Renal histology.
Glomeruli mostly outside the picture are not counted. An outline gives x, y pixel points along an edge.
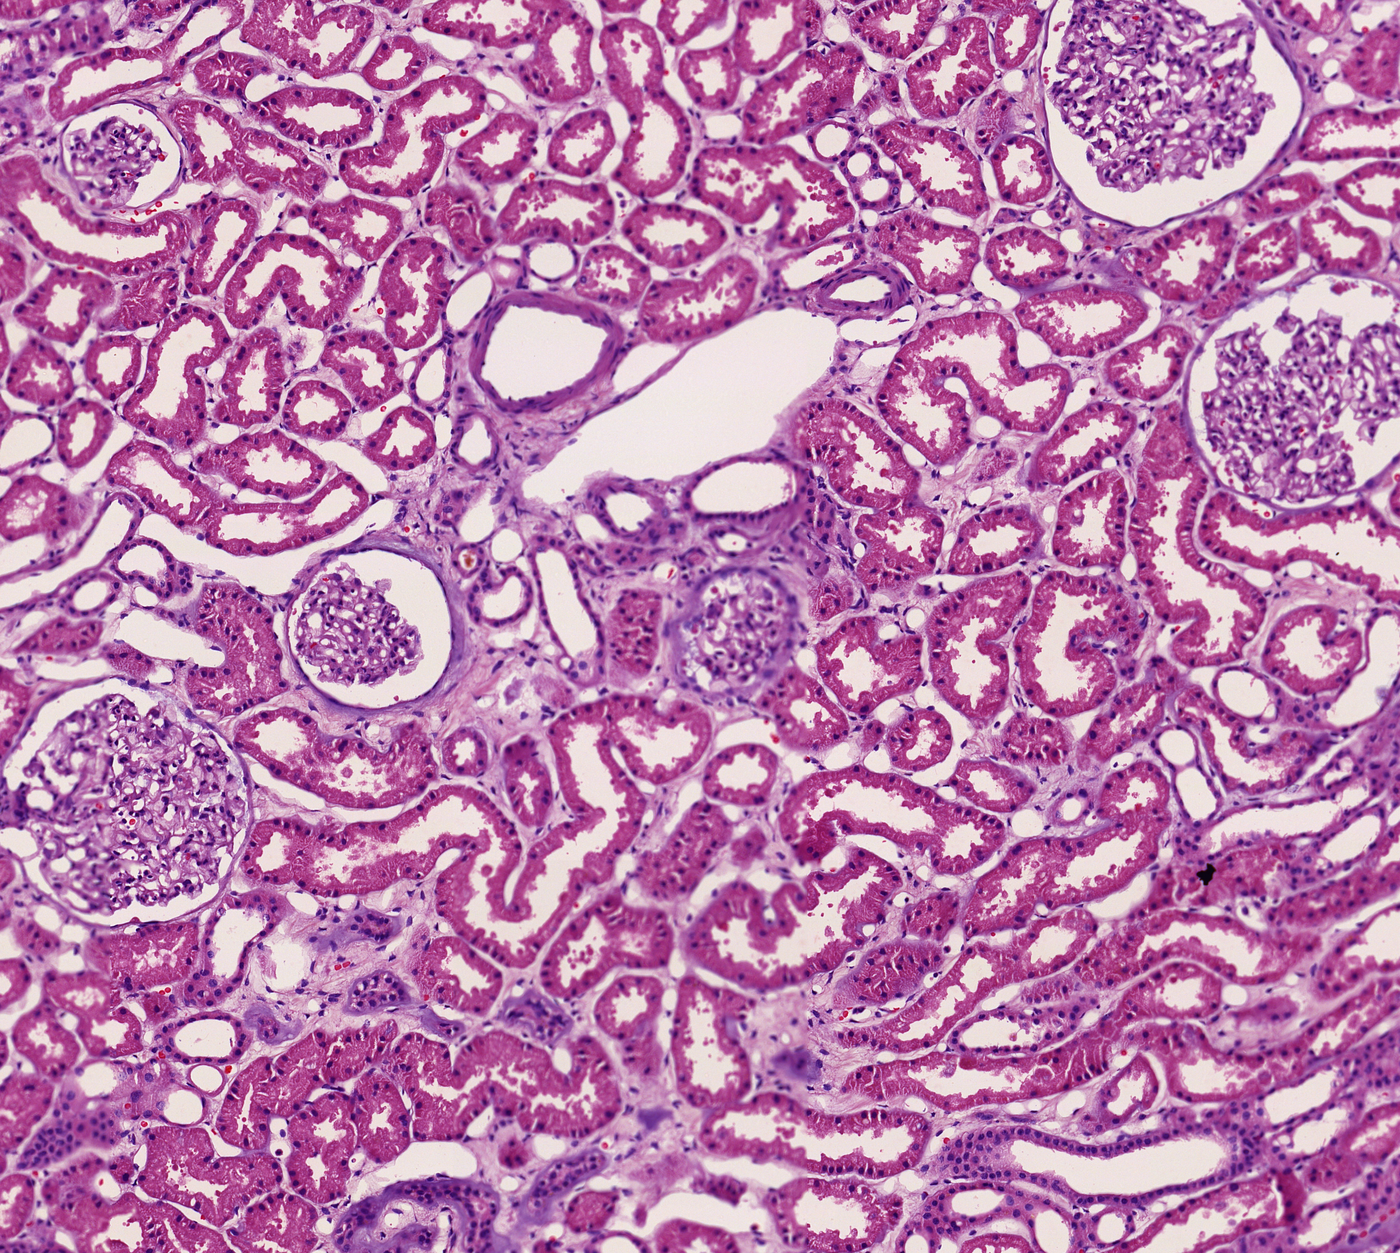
Normal glomerulus: 55,693 0,759 0,853 53,918 104,937 157,932 241,861 256,813 243,758 209,715 160,687 105,678 (cut by the edge)
Normal glomerulus: 179,104 131,88 101,99 60,132 60,184 91,226 141,224 186,198 203,149
Normal glomerulus: 345,547 302,582 283,634 303,683 344,715 403,716 446,686 470,638 464,585 423,550
Normal glomerulus: 781,570 721,567 688,591 667,619 659,652 680,686 724,695 753,689 787,665 809,636 808,608
Normal glomerulus: 1053,13 1044,157 1081,224 1155,232 1226,207 1283,160 1311,90 1271,0 1065,0 (cut by the edge)
Normal glomerulus: 1399,279 1354,258 1289,275 1226,318 1178,382 1183,460 1236,515 1314,521 1399,476 (cut by the edge)
6 glomeruli, none sclerosed.